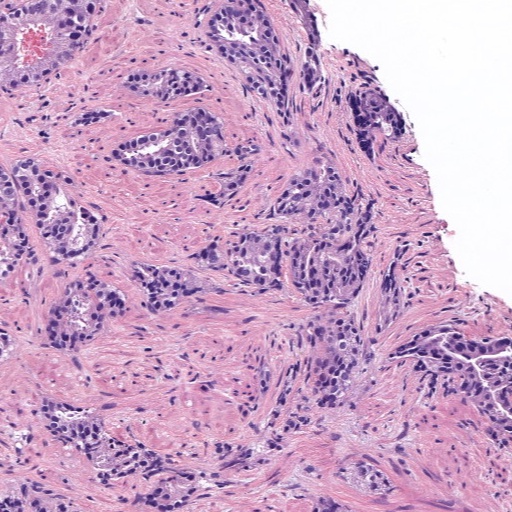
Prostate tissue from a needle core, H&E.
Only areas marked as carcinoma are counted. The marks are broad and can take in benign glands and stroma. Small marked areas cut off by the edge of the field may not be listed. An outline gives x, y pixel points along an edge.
Adenocarcinoma of the prostate, Gleason pattern 4 in about 35% and pattern 3 in under 5% of the tissue.
Pattern 4:
0,492 0,511 366,511 344,497 270,480 242,441 120,435 95,425 83,407 49,395 40,399 42,430 90,468 92,482 80,495 56,499
38,154 19,154 5,171 0,164 0,282 9,281 26,259 28,246 20,228 25,213 35,220 50,250 70,263 88,258 104,241 95,210 77,199
102,0 0,0 0,96 17,101 51,87 84,51
256,2 216,2 203,27 208,51 227,67 214,78 177,65 127,70 119,78 120,90 161,109 162,129 137,131 114,144 114,170 136,181 207,177 216,188 190,196 190,204 212,204 223,218 188,255 128,262 139,310 150,318 164,318 214,291 343,306 372,277 365,237 379,207 354,197 343,157 312,134 296,100 288,48 270,11
Pattern 3:
95,268 70,275 42,310 44,336 56,352 71,353 89,347 107,332 110,320 127,314 129,306 125,296 108,276